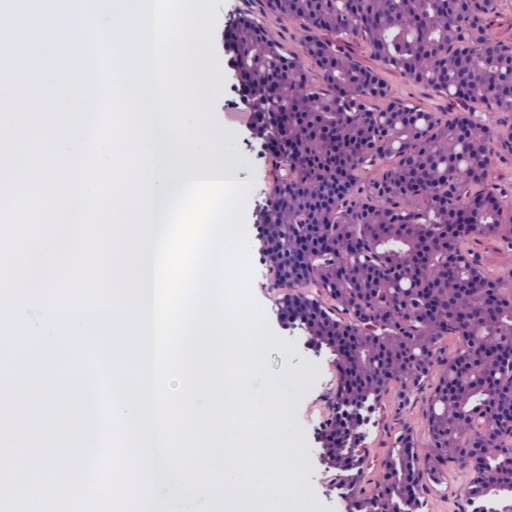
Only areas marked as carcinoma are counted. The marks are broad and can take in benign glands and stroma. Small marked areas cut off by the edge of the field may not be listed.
Prostate tissue from a needle core, H&E.
Diagnosis: prostatic adenocarcinoma
Gleason pattern 4: nearly all of the tissue
No cribriform glands.